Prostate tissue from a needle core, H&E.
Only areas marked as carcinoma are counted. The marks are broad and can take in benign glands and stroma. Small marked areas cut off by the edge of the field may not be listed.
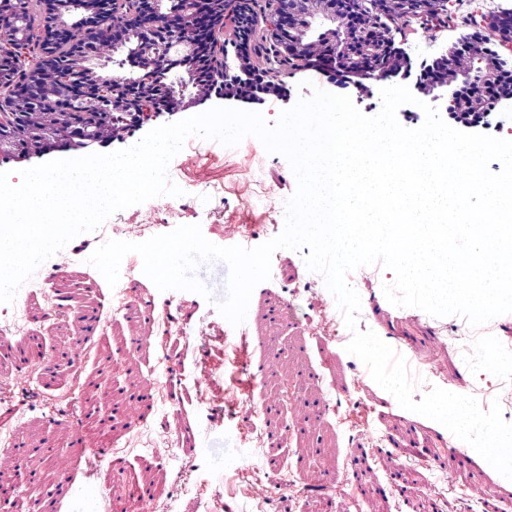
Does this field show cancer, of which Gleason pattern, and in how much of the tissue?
Yes: prostatic adenocarcinoma, Gleason pattern 4.
Pattern 4 in about 30% of the tissue.
No cribriform glands.